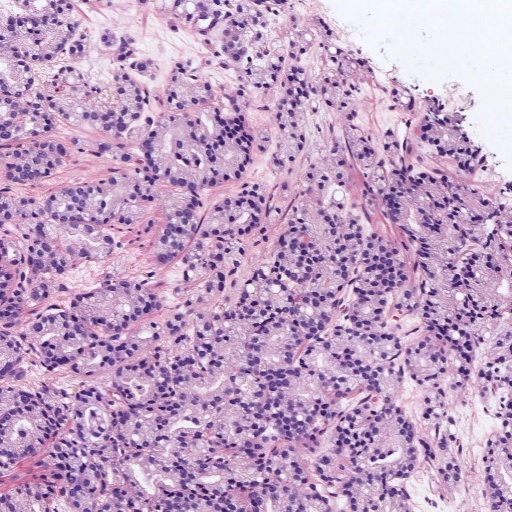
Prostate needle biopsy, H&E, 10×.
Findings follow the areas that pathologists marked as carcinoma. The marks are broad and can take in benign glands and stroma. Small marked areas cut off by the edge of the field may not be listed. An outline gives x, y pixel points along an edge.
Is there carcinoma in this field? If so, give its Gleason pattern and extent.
Yes: prostatic adenocarcinoma, Gleason pattern 4.
Pattern 4 in nearly all of the tissue.
Pattern 4:
0,0 0,511 511,511 511,177 469,132 475,93 379,69 325,0